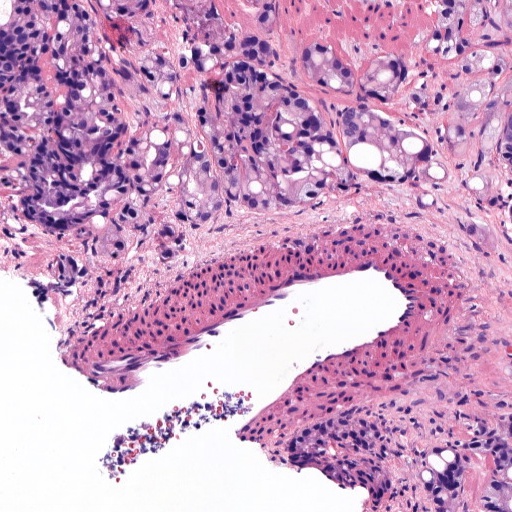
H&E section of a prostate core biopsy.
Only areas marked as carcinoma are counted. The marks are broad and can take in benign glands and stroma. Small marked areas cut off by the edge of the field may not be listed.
Adenocarcinoma, Gleason pattern 4 in about 15% of the tissue.